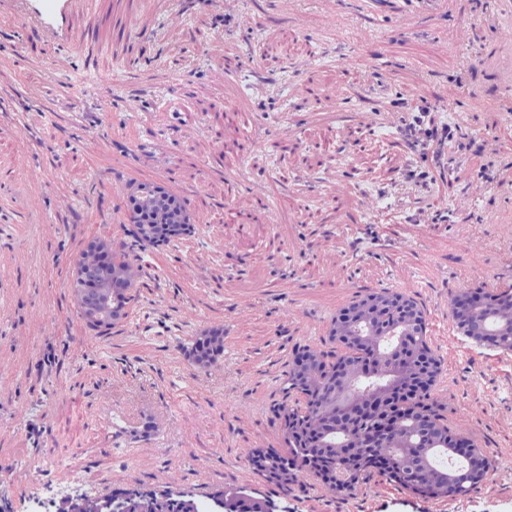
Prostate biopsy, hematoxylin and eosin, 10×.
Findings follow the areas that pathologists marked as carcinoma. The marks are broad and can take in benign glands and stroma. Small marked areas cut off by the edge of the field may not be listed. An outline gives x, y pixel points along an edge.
Prostatic adenocarcinoma, Gleason pattern 4 in about 25% of the tissue.
There is a cribriform component.
Pattern 4:
511,256 495,277 449,287 434,302 403,275 351,293 309,342 294,342 262,409 279,436 243,453 236,486 83,493 54,511 282,511 282,494 307,477 342,497 383,478 429,508 482,497 498,478 494,437 447,388 447,347 484,353 511,375
162,137 152,140 147,157 147,177 140,176 128,184 125,197 133,219 126,245 108,234 96,233 70,258 65,272 68,318 80,319 101,338 118,337 116,320 126,307 126,294 134,274 129,261 140,258 167,240 193,232 193,219 187,209 160,181
228,326 219,325 207,330 203,336 181,340 180,345 172,349 168,354 155,354 153,357 158,361 155,373 165,374 174,359 186,361 195,368 210,368 218,361 220,352 227,340